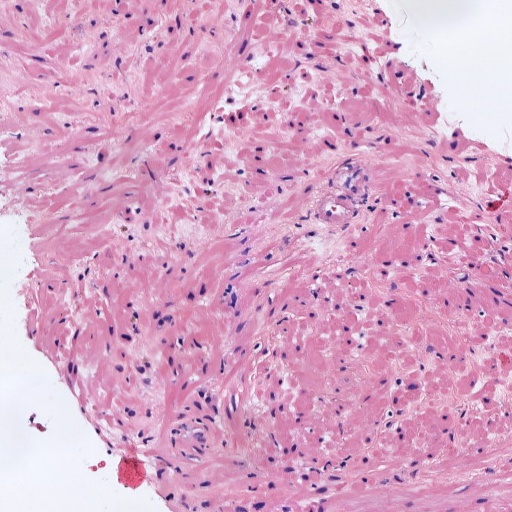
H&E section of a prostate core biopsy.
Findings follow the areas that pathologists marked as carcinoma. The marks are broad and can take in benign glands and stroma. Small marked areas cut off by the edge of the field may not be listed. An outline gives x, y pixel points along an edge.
Benign prostatic tissue; no carcinoma.